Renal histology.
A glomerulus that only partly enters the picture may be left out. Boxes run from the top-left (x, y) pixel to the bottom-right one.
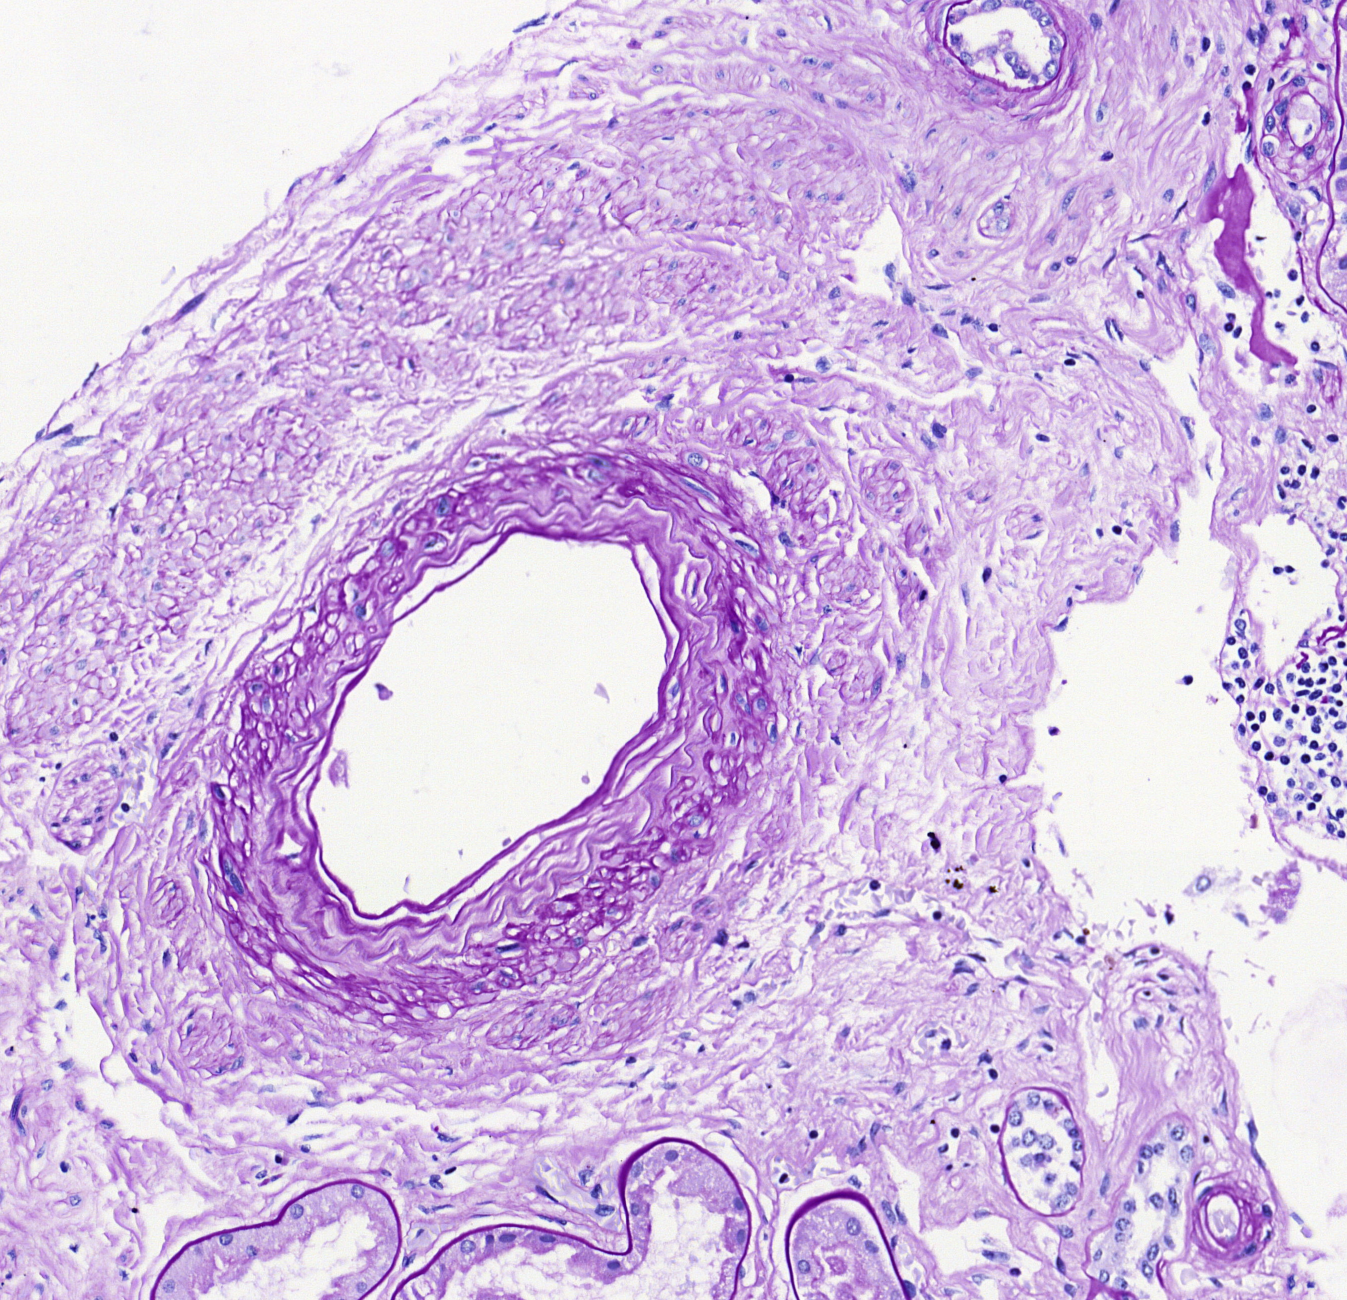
This field holds no glomerulus.